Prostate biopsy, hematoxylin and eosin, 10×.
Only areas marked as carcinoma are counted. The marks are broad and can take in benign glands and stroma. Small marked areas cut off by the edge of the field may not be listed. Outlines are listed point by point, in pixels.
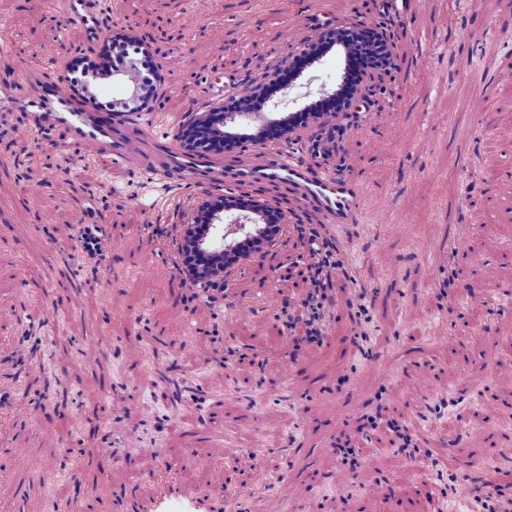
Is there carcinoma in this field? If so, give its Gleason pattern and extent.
Benign prostatic tissue; no carcinoma.